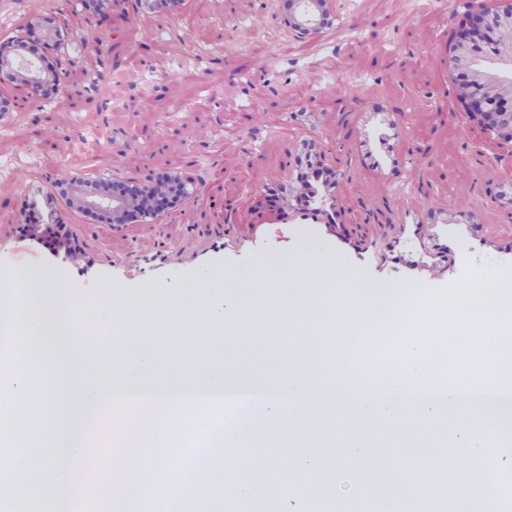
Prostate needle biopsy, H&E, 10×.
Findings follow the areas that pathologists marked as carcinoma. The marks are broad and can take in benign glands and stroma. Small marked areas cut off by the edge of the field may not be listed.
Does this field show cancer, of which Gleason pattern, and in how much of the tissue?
Yes: prostatic adenocarcinoma, Gleason pattern 3.
Pattern 3 in about 35% of the tissue.